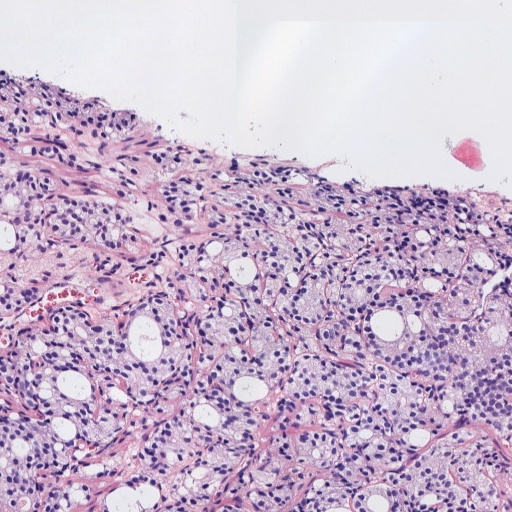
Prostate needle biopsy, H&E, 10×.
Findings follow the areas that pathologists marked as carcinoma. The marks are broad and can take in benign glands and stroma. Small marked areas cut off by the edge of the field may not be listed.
Adenocarcinoma, Gleason pattern 4 in nearly all of the tissue.
Cribriform pattern: absent.